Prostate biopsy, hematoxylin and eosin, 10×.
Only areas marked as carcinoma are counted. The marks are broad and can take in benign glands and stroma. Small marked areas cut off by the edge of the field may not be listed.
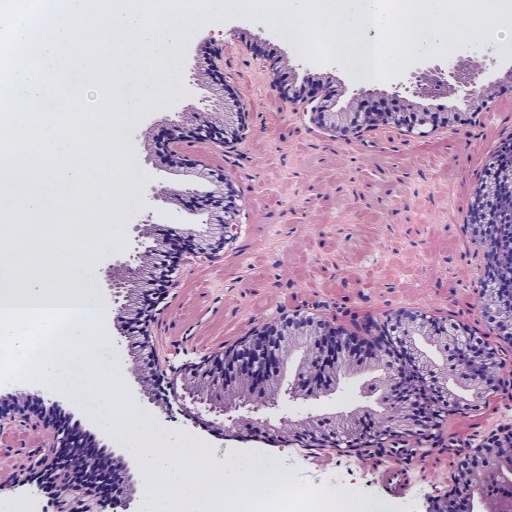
Benign prostatic tissue; no carcinoma.